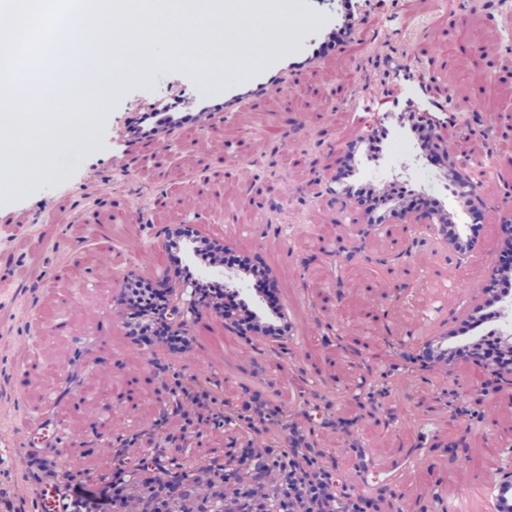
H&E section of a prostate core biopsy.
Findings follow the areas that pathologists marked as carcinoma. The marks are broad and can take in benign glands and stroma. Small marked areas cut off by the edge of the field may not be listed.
Benign prostatic tissue; no carcinoma.